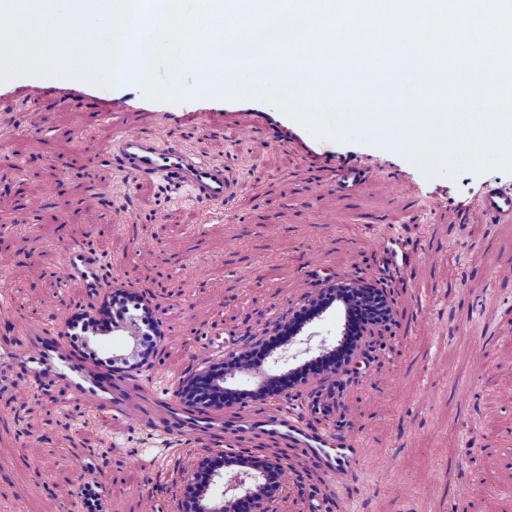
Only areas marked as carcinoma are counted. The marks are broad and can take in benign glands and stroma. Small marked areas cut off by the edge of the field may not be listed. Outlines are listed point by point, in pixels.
H&E section of a prostate core biopsy.
No carcinoma. Benign prostate.